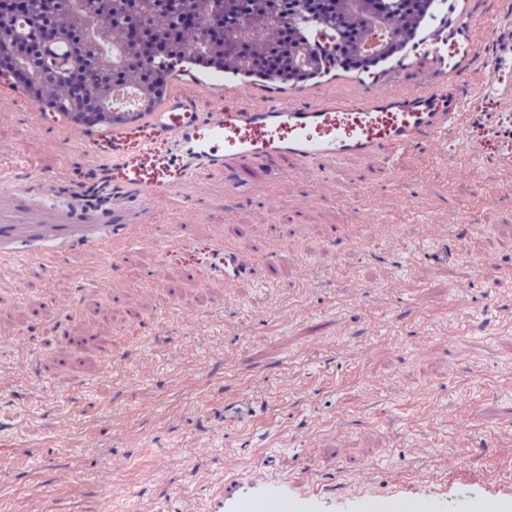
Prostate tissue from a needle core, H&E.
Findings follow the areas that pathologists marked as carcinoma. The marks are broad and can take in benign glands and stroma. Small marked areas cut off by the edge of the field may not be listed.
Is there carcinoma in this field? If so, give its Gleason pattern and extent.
Yes: adenocarcinoma of the prostate, Gleason pattern 4.
Pattern 4 in about 15% of the tissue.
Cribriform pattern: absent.